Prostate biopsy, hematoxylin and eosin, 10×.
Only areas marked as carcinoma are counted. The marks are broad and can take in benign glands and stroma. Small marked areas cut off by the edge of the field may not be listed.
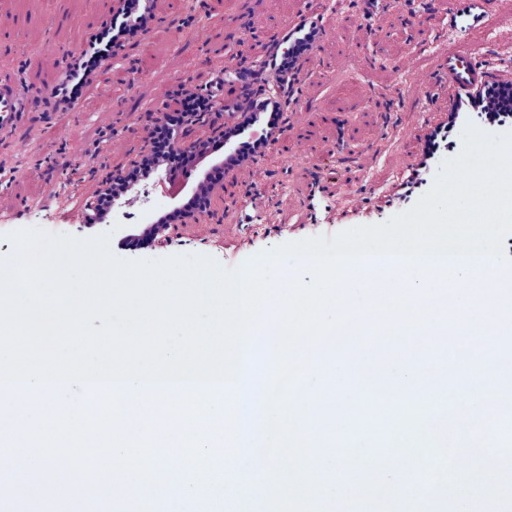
Benign prostatic tissue; no carcinoma.